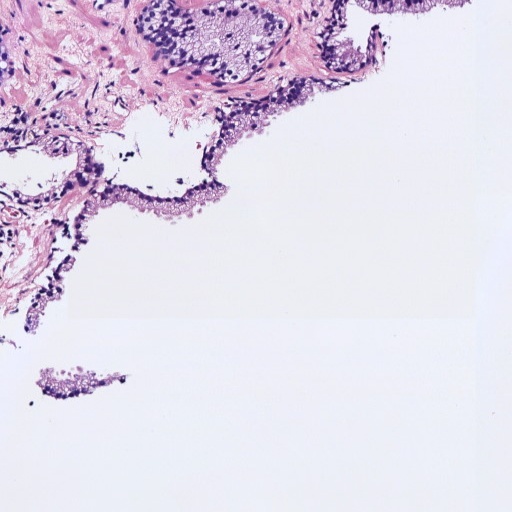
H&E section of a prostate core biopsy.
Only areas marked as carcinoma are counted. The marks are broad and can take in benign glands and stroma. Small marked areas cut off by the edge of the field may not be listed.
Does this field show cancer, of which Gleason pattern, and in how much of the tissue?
No carcinoma. Benign prostate.